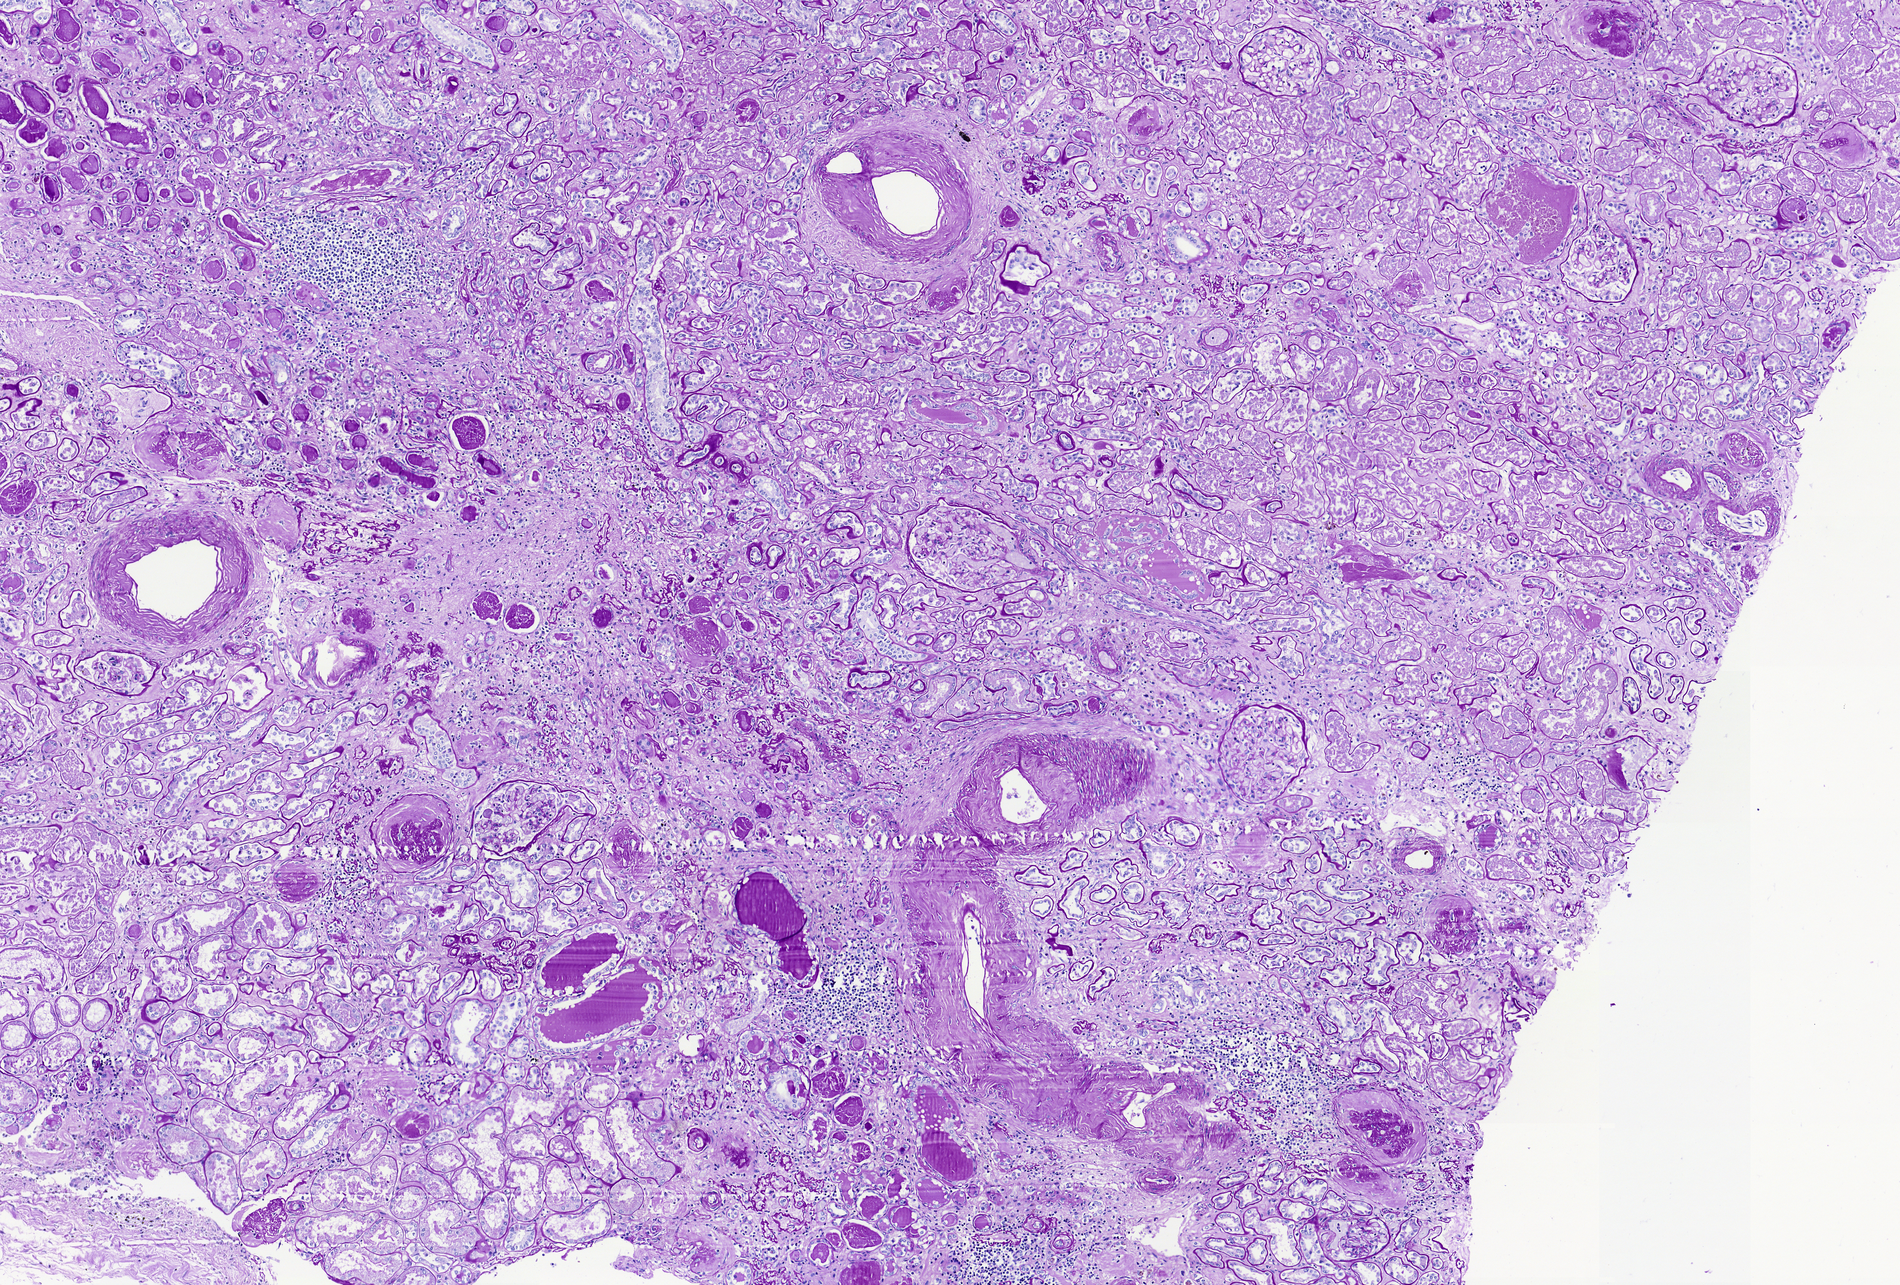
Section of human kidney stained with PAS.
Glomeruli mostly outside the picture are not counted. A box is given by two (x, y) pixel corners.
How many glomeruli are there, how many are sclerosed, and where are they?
22 glomeruli: 9 normal and 13 sclerosed, so 59% are sclerosed.
Sclerosed:
- (131, 414)-(231, 483)
- (274, 858)-(325, 909)
- (370, 794)-(458, 874)
- (603, 819)-(656, 879)
- (676, 616)-(723, 660)
- (908, 269)-(967, 317)
- (1114, 96)-(1172, 145)
- (1136, 1167)-(1179, 1193)
- (1329, 1154)-(1408, 1209)
- (1332, 1084)-(1427, 1165)
- (1420, 894)-(1480, 959)
- (1540, 0)-(1647, 68) (cut by the edge)
- (1820, 124)-(1877, 166)
Normal:
- (75, 650)-(156, 696)
- (469, 778)-(563, 860)
- (675, 1224)-(729, 1274)
- (907, 502)-(1036, 592)
- (1216, 705)-(1310, 802)
- (1236, 26)-(1324, 98)
- (1315, 1211)-(1391, 1263)
- (1559, 213)-(1637, 305)
- (1697, 47)-(1802, 127)